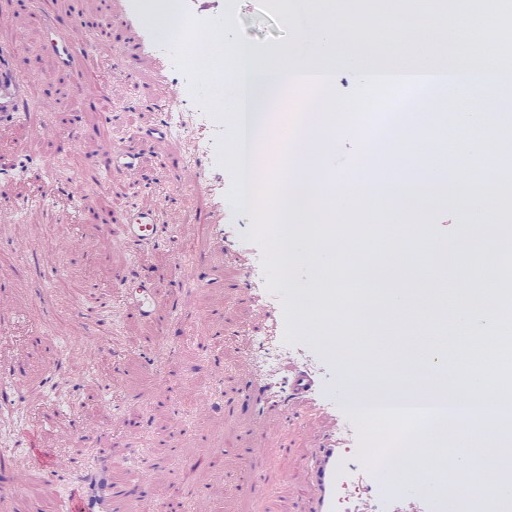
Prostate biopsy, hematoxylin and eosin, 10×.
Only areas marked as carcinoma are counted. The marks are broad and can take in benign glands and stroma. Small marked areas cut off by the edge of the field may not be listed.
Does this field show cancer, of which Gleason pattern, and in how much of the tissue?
Benign prostatic tissue; no carcinoma.